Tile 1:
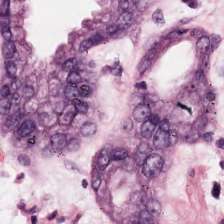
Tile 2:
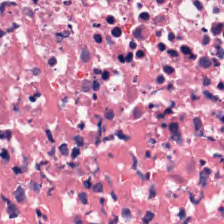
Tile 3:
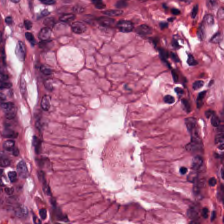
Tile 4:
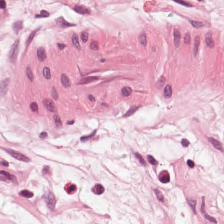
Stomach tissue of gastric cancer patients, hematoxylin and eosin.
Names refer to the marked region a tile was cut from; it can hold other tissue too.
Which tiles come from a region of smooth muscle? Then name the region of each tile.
Tile 4.
Tile 1: tumor epithelium.
Tile 2: debris.
Tile 3: normal gastric mucosa.
Tile 4: smooth muscle.